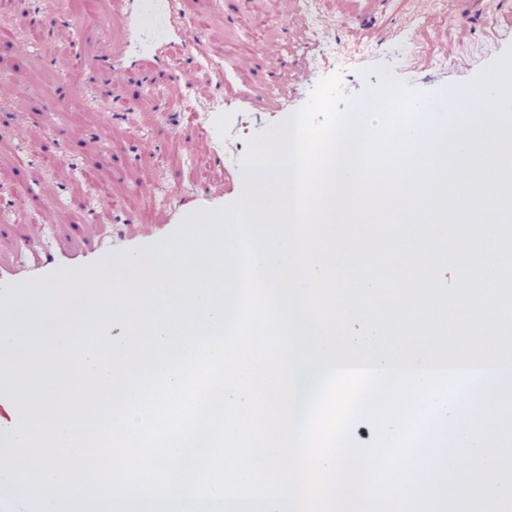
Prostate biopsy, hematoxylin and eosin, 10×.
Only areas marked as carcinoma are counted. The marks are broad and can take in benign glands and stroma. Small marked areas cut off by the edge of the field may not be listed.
Benign prostatic tissue; no carcinoma.